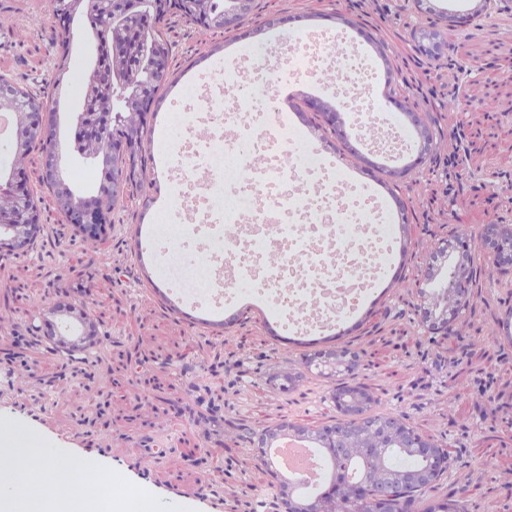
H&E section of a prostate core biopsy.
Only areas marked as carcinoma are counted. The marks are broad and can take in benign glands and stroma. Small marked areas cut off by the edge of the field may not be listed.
Adenocarcinoma, Gleason pattern 3 in about 40% and pattern 4 in about 20% of the tissue.